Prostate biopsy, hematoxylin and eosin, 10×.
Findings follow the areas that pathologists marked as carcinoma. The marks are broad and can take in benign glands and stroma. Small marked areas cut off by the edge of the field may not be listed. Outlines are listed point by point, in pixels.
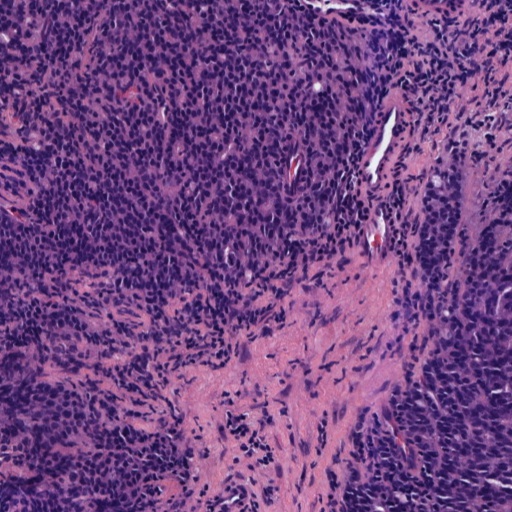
Prostatic adenocarcinoma, Gleason pattern 5 in about 15% of the tissue.
Pattern 5:
0,363 5,511 196,511 183,443 133,402 28,358
67,23 77,64 98,84 172,106 197,107 234,93 254,77 295,0 67,0